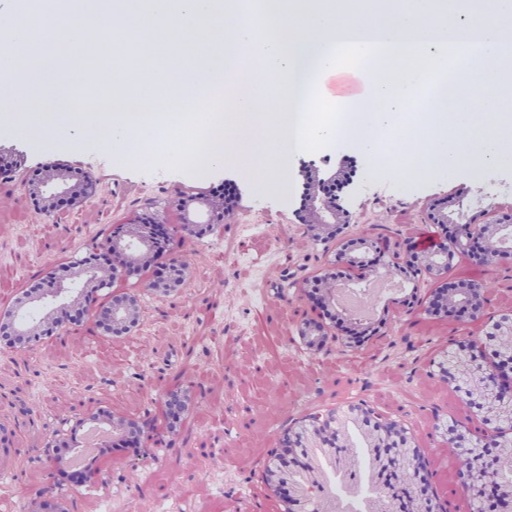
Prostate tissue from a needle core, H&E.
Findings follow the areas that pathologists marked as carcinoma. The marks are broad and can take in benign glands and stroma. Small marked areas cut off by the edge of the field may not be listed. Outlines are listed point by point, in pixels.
Diagnosis: adenocarcinoma
Gleason pattern 3: about 40% of the tissue
Pattern 3:
511,208 474,202 473,193 456,187 412,215 413,236 390,230 352,239 362,224 342,205 339,192 354,164 351,157 338,157 297,174 297,202 287,207 282,221 244,216 230,179 176,187 150,211 108,219 101,212 107,180 95,164 52,160 32,168 17,181 5,205 27,230 70,230 77,248 64,250 35,278 0,298 0,376 16,360 44,360 88,338 100,347 134,343 151,307 171,305 193,278 192,255 242,226 268,230 287,247 305,252 308,272 278,303 297,314 281,332 280,348 264,350 244,364 160,398 128,397 66,420 45,454 41,491 25,511 74,511 72,501 97,477 142,449 184,443 204,400 281,354 299,352 309,360 323,360 333,353 336,335 347,347 370,354 393,338 397,325 411,314 440,325 470,319 489,293 466,281 469,270 511,269